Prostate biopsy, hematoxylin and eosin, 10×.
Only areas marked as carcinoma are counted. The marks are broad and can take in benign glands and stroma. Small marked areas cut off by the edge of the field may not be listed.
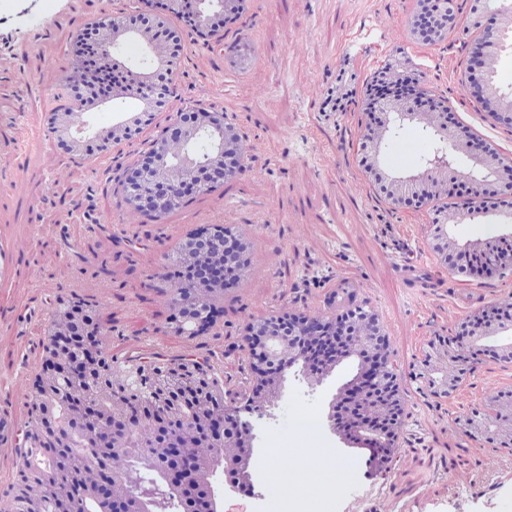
Prostatic adenocarcinoma, Gleason pattern 4 in about 75% of the tissue.
No cribriform glands.